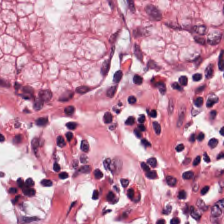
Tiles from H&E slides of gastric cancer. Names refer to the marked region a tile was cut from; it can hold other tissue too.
Tissue class: normal mucosa.
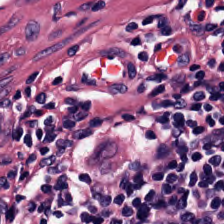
Tissue class: lymphocyte aggregate.
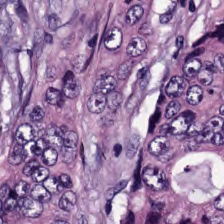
Tissue class: tumor epithelium.
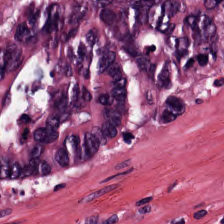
Tissue class: tumor epithelium.